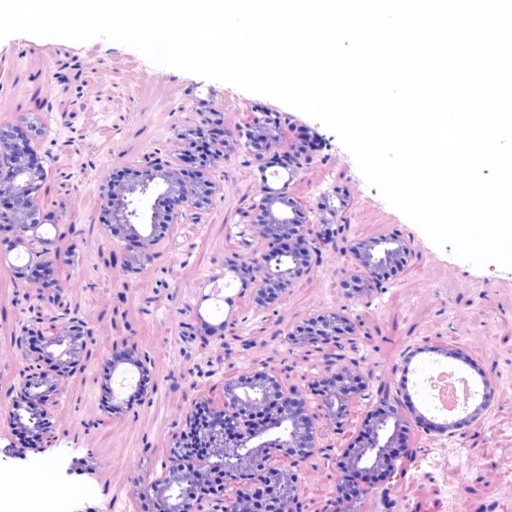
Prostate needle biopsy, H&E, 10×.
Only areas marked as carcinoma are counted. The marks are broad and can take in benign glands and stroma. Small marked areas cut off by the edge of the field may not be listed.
Diagnosis: adenocarcinoma of the prostate
Gleason pattern 3: about 80% of the tissue